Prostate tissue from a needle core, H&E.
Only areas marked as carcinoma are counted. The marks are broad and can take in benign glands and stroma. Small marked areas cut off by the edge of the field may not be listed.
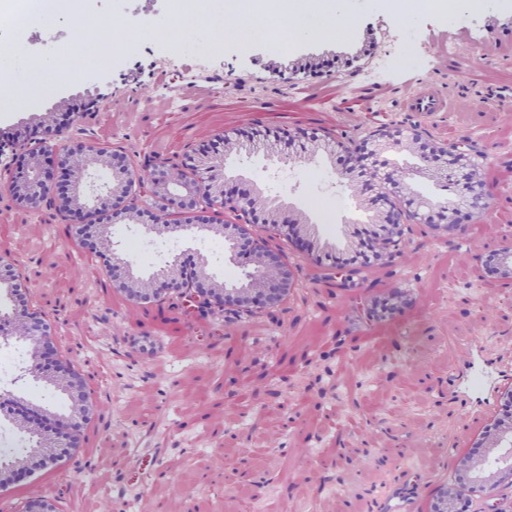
Diagnosis: prostatic adenocarcinoma
Gleason pattern 3: under 5% of the tissue